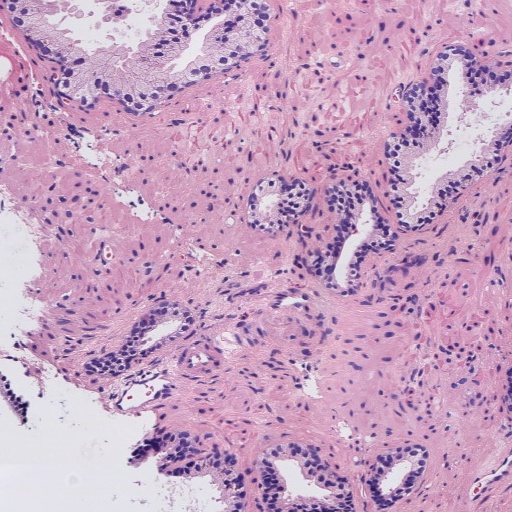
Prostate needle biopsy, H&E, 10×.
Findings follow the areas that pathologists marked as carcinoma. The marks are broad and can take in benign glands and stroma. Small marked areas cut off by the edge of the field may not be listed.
Benign prostatic tissue; no carcinoma.